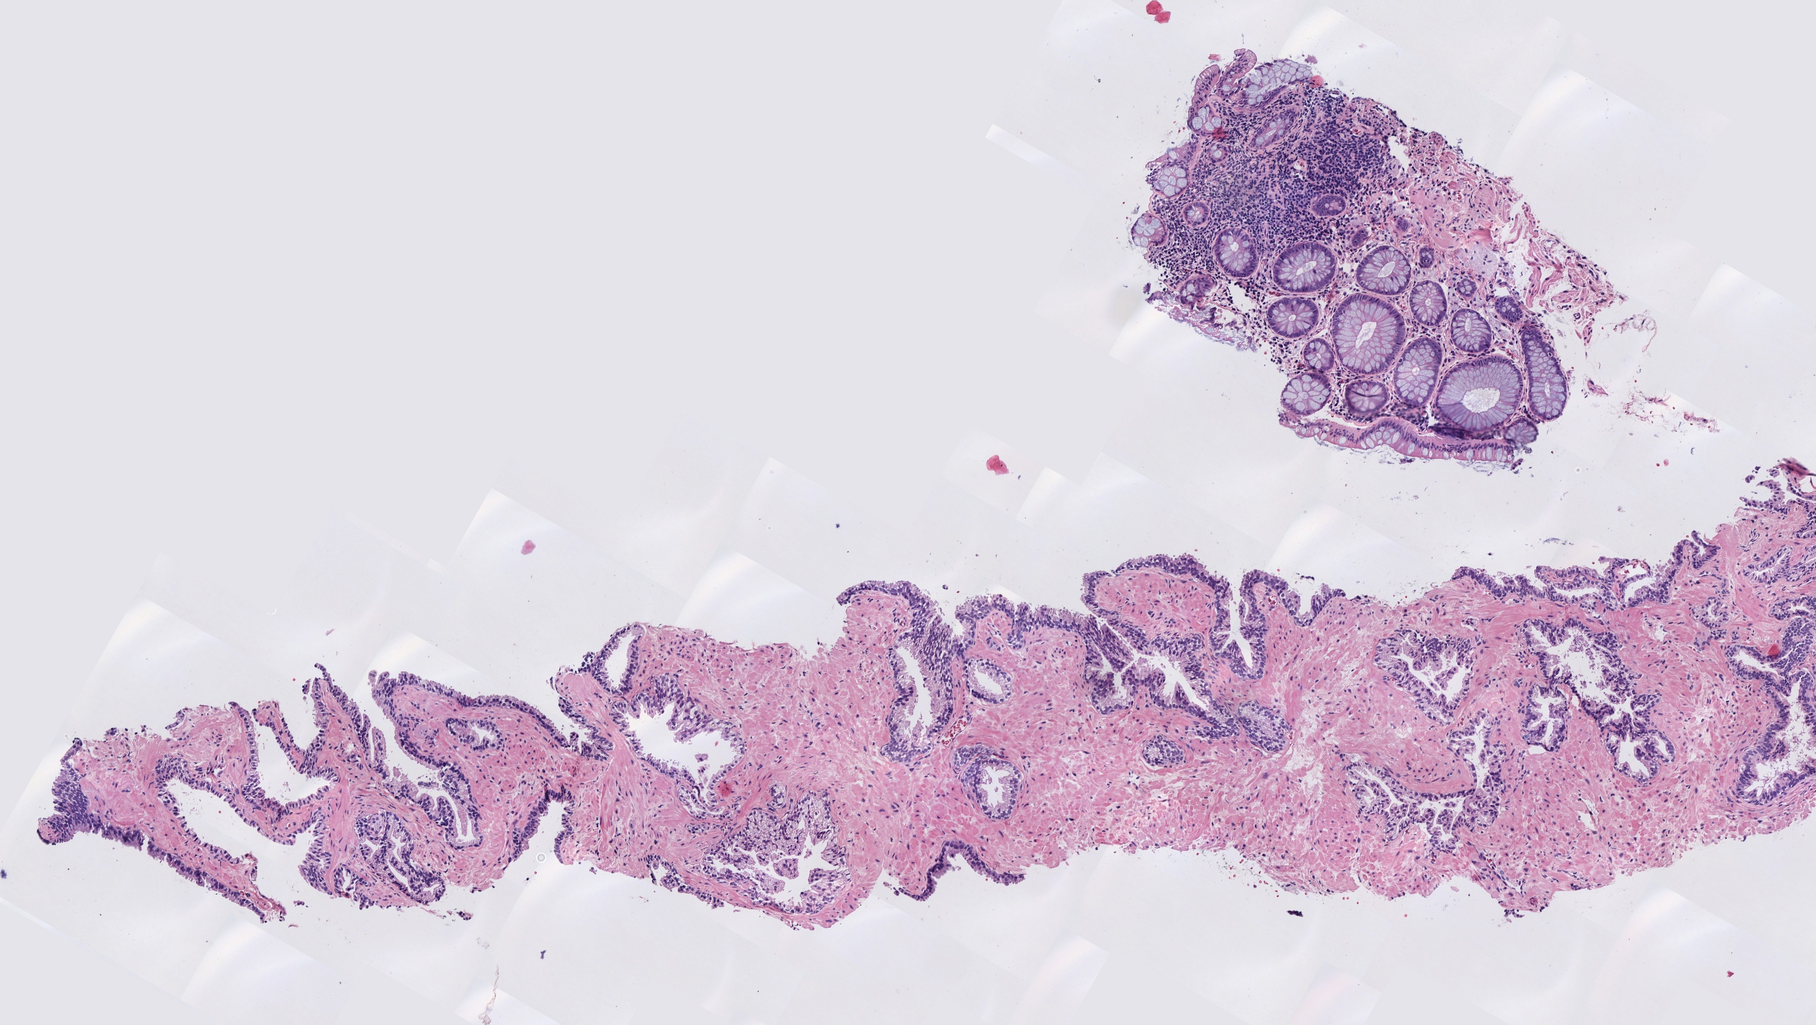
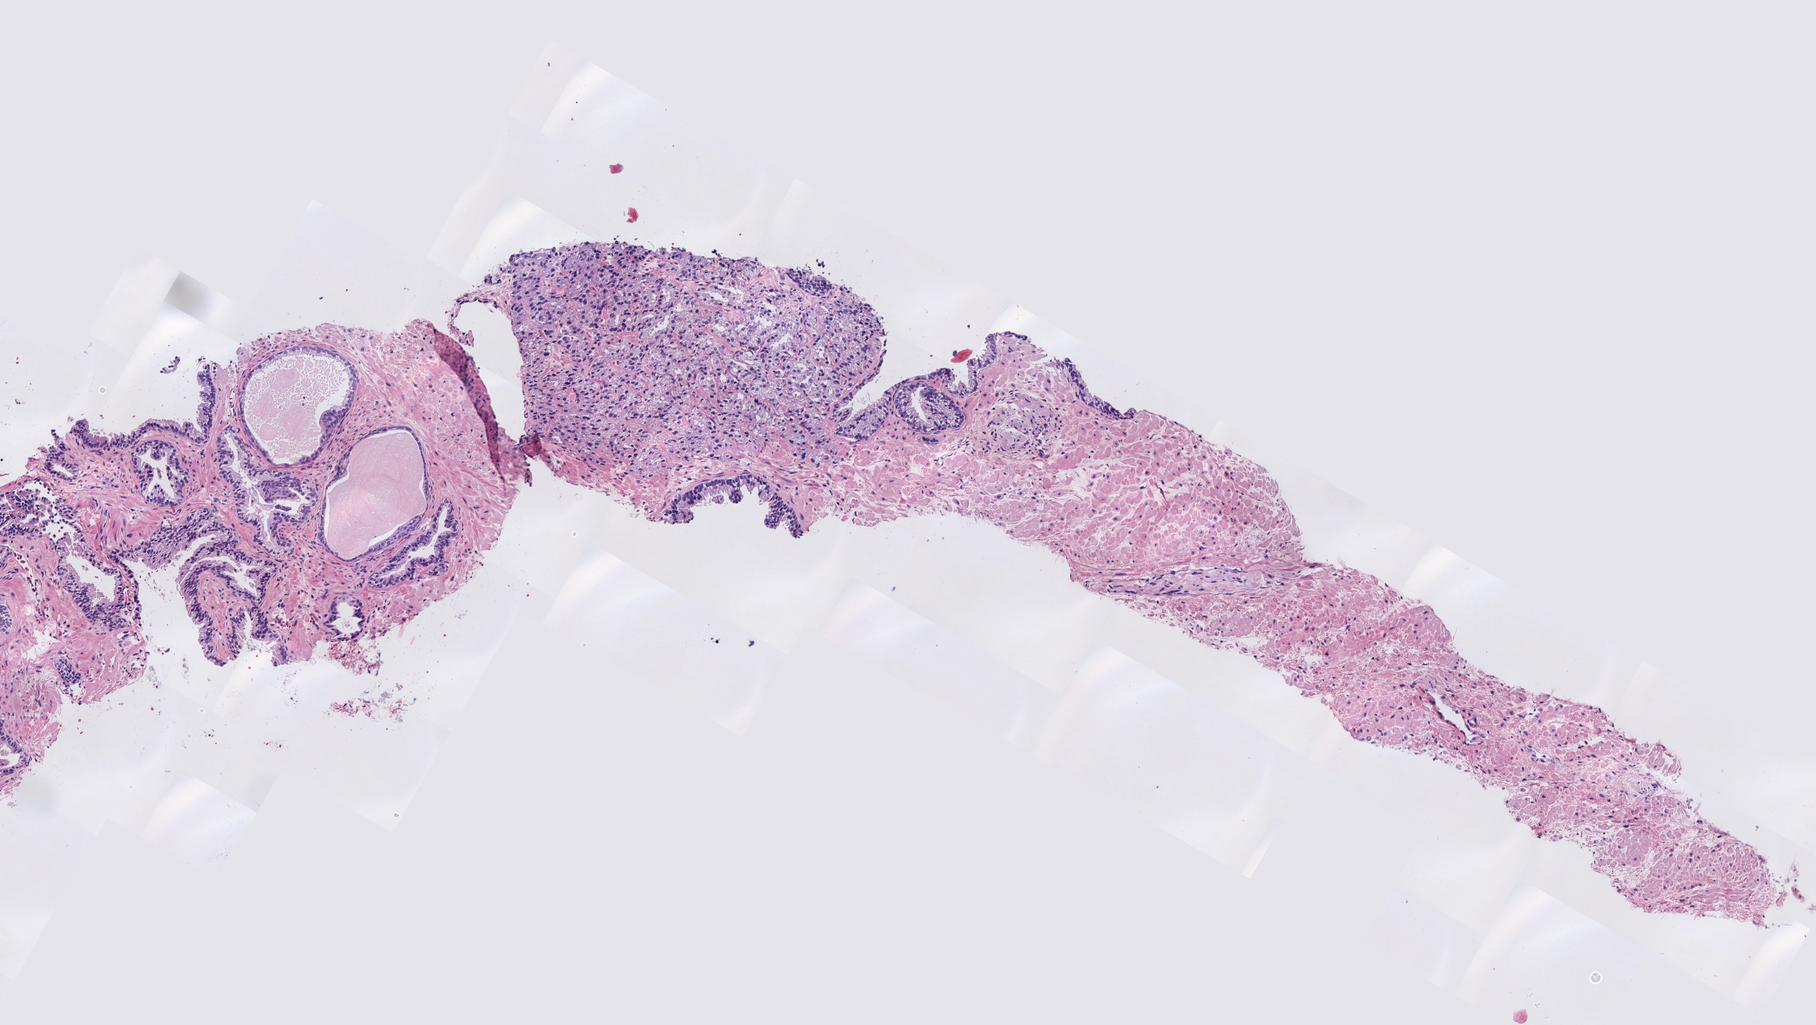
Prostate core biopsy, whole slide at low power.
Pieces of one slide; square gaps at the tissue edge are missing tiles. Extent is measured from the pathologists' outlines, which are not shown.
Prostatic adenocarcinoma. The tumor in these pieces is Gleason pattern 5 and involves about 5% of the tissue.
The biopsy was reported as Gleason score 5+4=9, grade group 5.